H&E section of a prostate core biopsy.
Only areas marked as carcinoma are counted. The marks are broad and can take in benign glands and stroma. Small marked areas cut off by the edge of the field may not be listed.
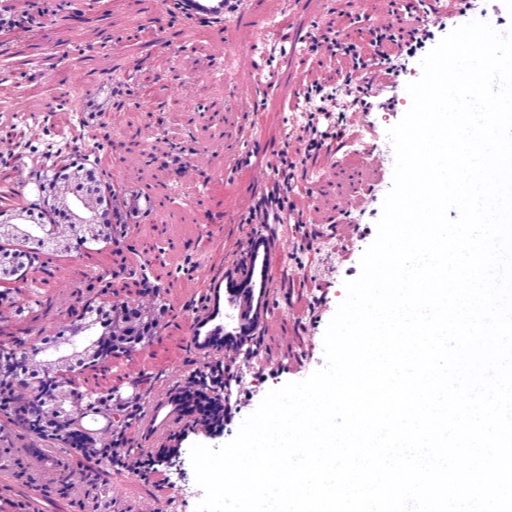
Adenocarcinoma of the prostate, Gleason pattern 4 in about 20% of the tissue.